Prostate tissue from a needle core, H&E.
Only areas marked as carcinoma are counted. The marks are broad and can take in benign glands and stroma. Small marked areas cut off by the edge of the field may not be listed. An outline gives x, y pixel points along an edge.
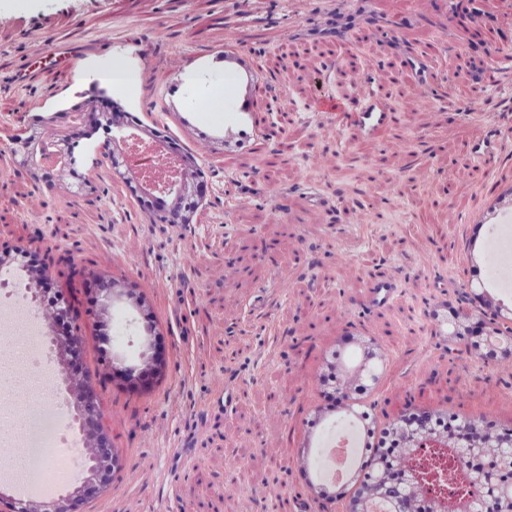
Diagnosis: adenocarcinoma
Gleason pattern 3: about 20% of the tissue
Gleason pattern 4: about 10% of the tissue
Pattern 3:
0,249 0,511 83,511 120,472 102,395 158,396 167,380 167,334 147,303 151,273 135,284 104,280 85,327 35,251
253,69 227,47 205,49 178,61 159,88 159,103 172,124 172,134 136,125 103,100 90,103 83,127 60,148 57,191 70,199 91,201 97,195 96,176 107,159 133,205 167,228 172,242 191,228 207,205 210,183 206,160 212,156 237,159 247,154 255,141 257,109 252,96 257,77
Pattern 4:
331,336 316,365 319,397 295,426 295,470 317,503 337,508 351,500 349,511 511,511 511,425 464,409 403,416 377,439 379,391 398,357 370,331 347,328
511,179 497,187 486,200 470,234 466,289 489,319 469,325 459,305 452,299 435,300 430,308 428,332 423,335 425,340 435,337 458,350 471,350 486,364 511,365 511,300 505,300 488,288 478,259 480,239 491,237 498,230 500,219 511,219